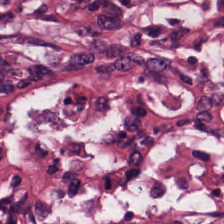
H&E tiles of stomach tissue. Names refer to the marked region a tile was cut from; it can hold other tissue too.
Tumor epithelium.
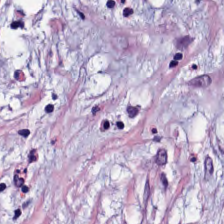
Mucin.
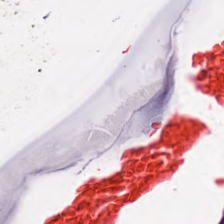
Mucin.
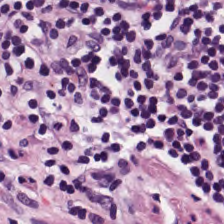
Lymphocyte aggregate.
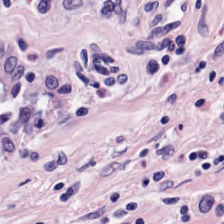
Stroma.
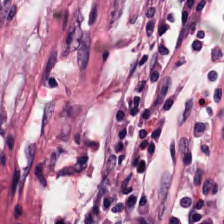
Stroma.